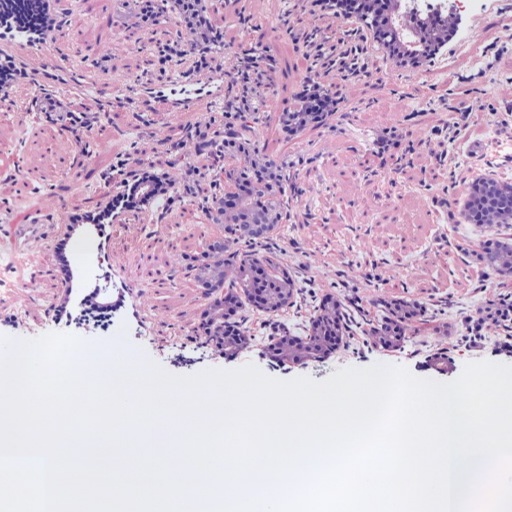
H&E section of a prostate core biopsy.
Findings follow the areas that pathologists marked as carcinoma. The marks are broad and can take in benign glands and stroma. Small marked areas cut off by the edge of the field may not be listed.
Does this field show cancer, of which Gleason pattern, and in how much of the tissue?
Yes: prostatic adenocarcinoma, Gleason pattern 4.
Pattern 4 in about 35% of the tissue.
No cribriform glands.